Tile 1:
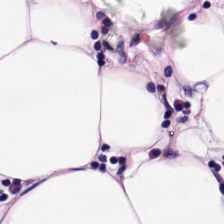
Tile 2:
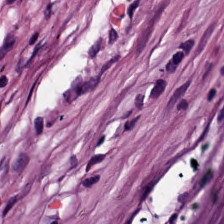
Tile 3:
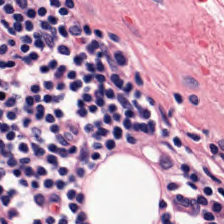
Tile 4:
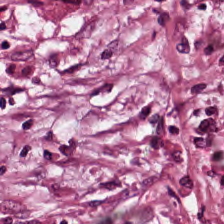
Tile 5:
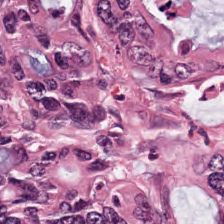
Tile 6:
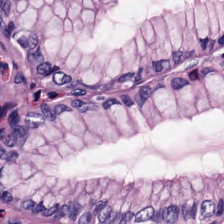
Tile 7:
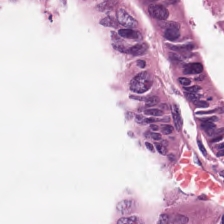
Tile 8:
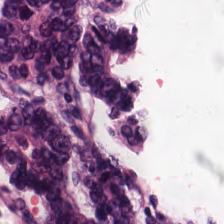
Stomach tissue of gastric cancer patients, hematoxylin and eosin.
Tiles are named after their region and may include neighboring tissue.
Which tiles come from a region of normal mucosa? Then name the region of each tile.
Tile 6.
Tile 1: adipose tissue.
Tile 2: stroma.
Tile 3: lymphocyte aggregate.
Tile 4: stroma.
Tile 5: tumor epithelium.
Tile 6: normal mucosa.
Tile 7: tumor epithelium.
Tile 8: tumor epithelium.